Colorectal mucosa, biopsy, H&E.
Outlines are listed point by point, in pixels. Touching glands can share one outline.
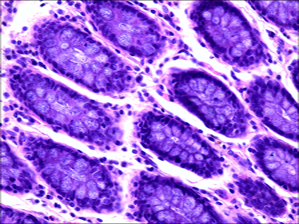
Crypts:
0,142 0,189 13,192 29,190 34,180 22,168 7,145
0,206 0,223 40,223 29,214
10,70 15,96 54,130 63,129 92,145 121,144 118,114 109,103 88,99 54,79 23,72 17,66
27,139 24,149 59,193 96,211 111,206 111,180 98,160 51,139
43,28 38,42 40,52 60,72 91,91 110,96 134,85 136,72 85,33 63,21
82,0 86,5 87,19 103,35 134,54 148,58 160,54 158,34 151,18 123,0
141,173 135,193 139,210 134,213 141,223 222,223 208,200 169,177
140,124 142,145 149,148 160,159 167,160 203,177 210,177 221,172 219,163 222,158 218,157 216,151 199,136 200,130 176,116 158,116 149,112 146,120
173,75 175,97 184,108 217,132 229,137 241,134 246,127 243,107 216,77 205,71
194,2 191,12 197,24 194,29 215,56 243,66 259,59 264,45 239,9 228,0
233,175 239,191 246,197 246,205 263,208 273,215 282,214 285,211 285,202 268,185 248,178 243,180 235,174
258,79 254,86 247,89 249,96 246,101 271,129 298,141 298,103 274,80 265,83
248,0 253,8 260,10 281,30 298,30 298,0
259,139 256,148 249,150 254,154 257,164 269,178 290,191 298,190 298,150 281,140 267,137
This is normal colorectal mucosa.